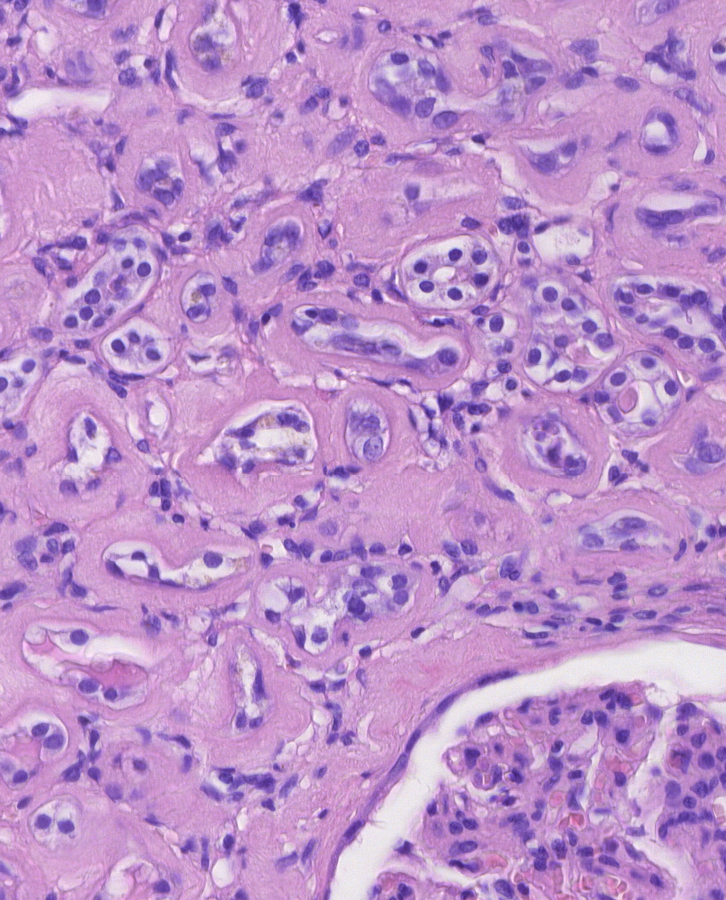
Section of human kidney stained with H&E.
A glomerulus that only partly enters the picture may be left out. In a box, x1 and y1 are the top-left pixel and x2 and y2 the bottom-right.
Non-sclerosed glomerulus: x1=320 y1=629 x2=725 y2=899 (cut by the edge)
One non-sclerosed glomerulus.